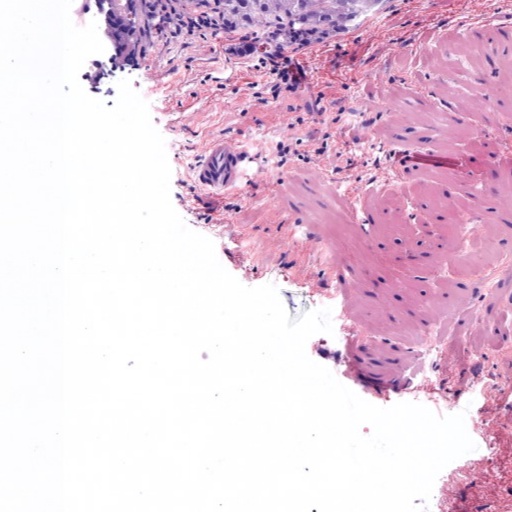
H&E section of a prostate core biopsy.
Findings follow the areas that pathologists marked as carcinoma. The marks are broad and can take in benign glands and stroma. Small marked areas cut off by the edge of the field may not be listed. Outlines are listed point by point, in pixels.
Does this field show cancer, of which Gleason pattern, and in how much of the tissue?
Yes: adenocarcinoma of the prostate, Gleason pattern 4.
Pattern 4 in about 5% of the tissue.
No cribriform glands.
Pattern 4:
107,0 111,17 121,23 183,29 186,32 214,32 217,36 230,36 233,39 295,39 298,36 310,36 313,32 332,29 341,23 366,20 408,1